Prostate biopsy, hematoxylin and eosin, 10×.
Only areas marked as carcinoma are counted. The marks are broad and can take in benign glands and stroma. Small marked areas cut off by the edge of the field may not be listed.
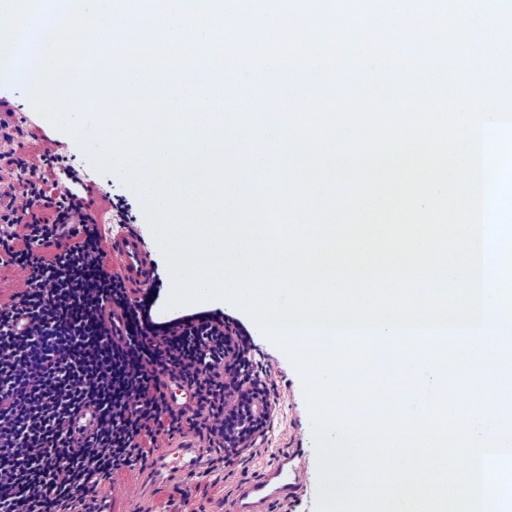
No carcinoma. Benign prostate.